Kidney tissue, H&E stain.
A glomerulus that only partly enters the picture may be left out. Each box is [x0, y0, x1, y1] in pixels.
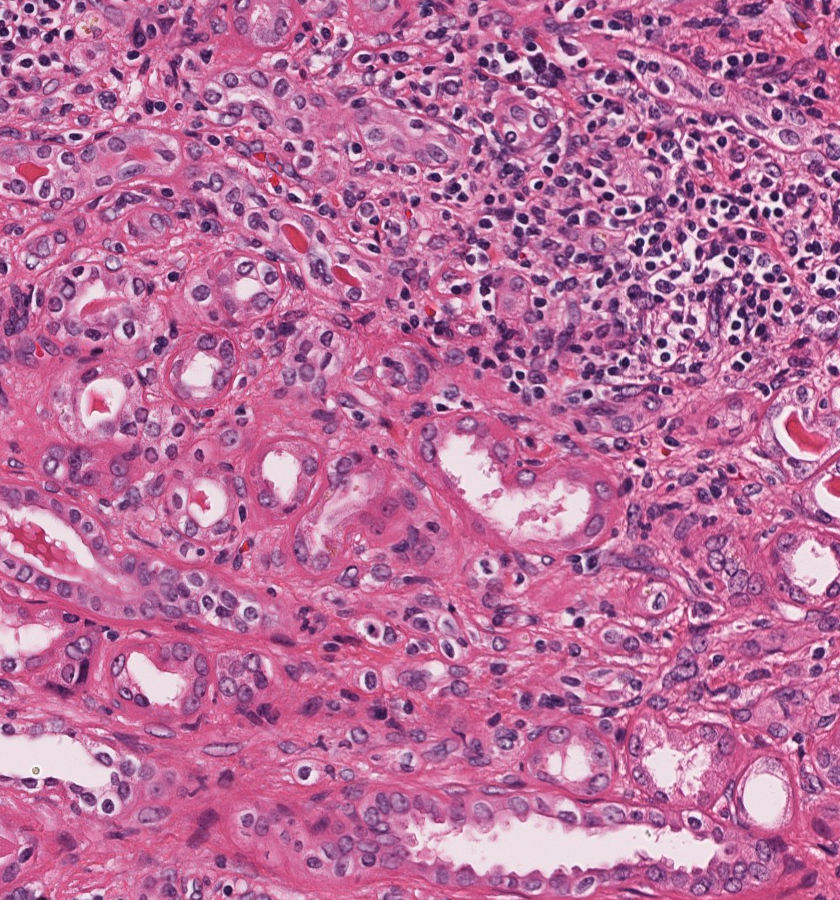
No glomeruli in this field.